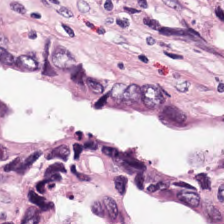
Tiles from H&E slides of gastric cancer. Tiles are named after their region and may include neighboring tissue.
Tumor epithelium.
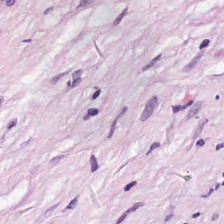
Stroma.
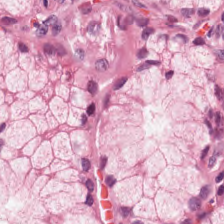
Normal gastric mucosa.
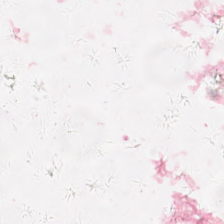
Mucin.
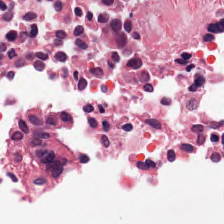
Debris.
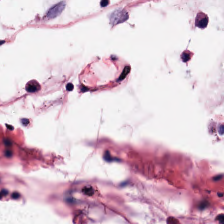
Mucin.